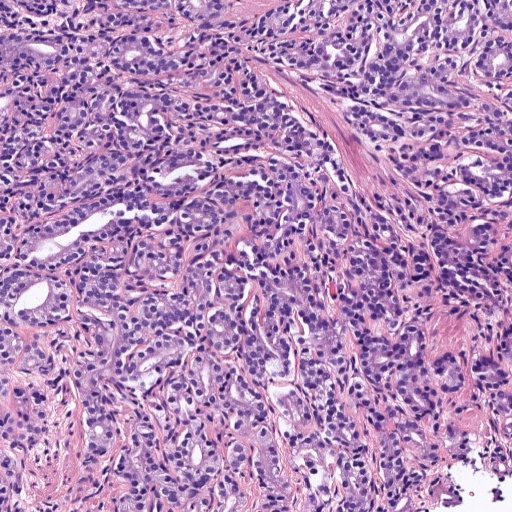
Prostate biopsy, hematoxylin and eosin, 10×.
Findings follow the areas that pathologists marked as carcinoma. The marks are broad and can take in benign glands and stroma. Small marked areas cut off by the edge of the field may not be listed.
Adenocarcinoma of the prostate, Gleason pattern 4 in nearly all of the tissue.